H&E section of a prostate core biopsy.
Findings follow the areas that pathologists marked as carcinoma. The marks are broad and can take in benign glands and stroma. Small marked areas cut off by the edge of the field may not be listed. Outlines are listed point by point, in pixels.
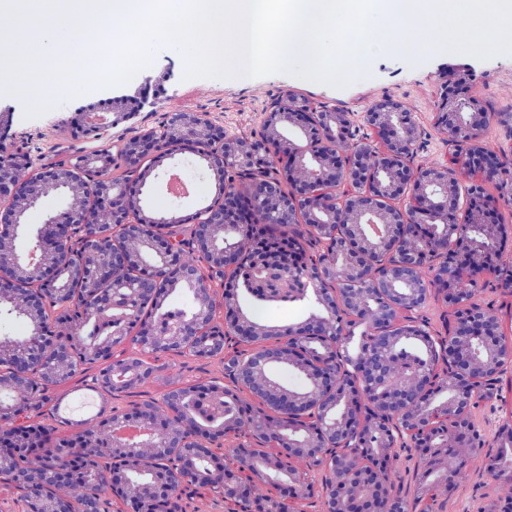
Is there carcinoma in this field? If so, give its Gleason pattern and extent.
Yes: prostatic adenocarcinoma, Gleason pattern 3.
Pattern 3 in nearly all of the tissue.
Pattern 3:
(511, 81) (281, 91) (248, 129) (148, 98) (4, 143) (0, 306) (27, 333) (0, 330) (0, 511) (511, 511)